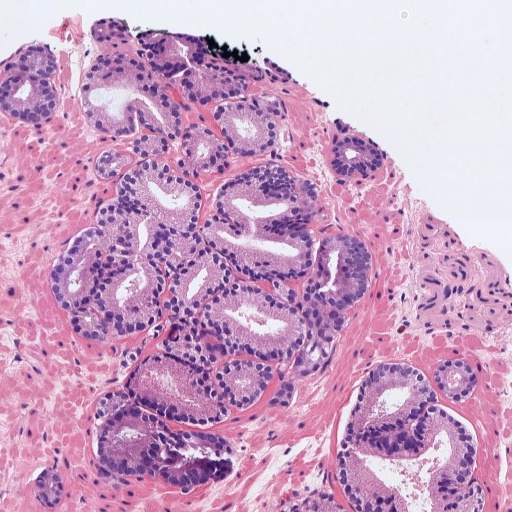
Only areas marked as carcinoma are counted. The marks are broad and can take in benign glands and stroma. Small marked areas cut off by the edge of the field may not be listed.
Prostate biopsy, hematoxylin and eosin, 10×.
Adenocarcinoma of the prostate, Gleason pattern 3 in about 75% of the tissue.